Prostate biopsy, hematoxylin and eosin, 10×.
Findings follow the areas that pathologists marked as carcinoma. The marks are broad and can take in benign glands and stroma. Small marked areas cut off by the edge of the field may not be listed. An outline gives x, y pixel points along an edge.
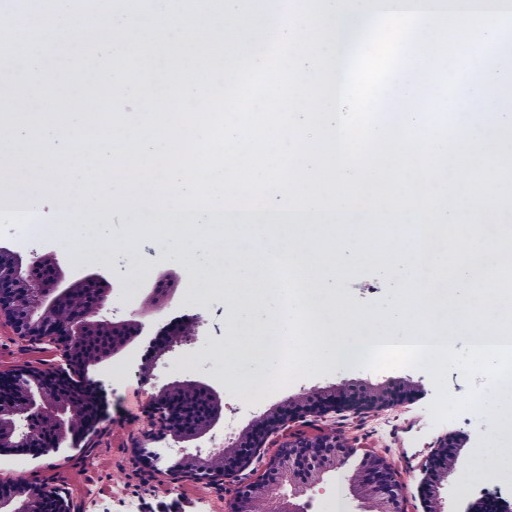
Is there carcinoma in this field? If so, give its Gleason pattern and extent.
No carcinoma. Benign prostate.